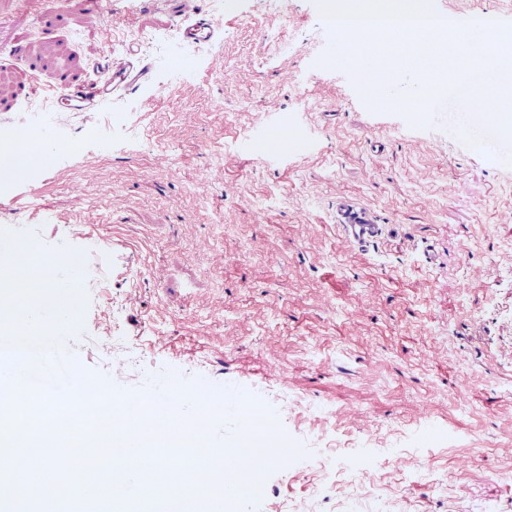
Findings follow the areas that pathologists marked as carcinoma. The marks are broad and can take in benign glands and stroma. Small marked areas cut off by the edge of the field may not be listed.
H&E section of a prostate core biopsy.
No carcinoma. Benign prostate.